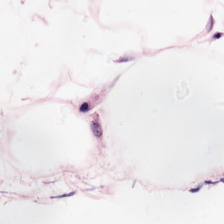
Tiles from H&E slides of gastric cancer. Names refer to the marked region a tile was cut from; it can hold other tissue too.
Region of adipose tissue.
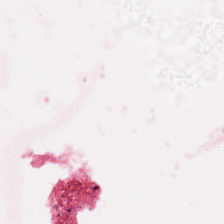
Region of mucin.
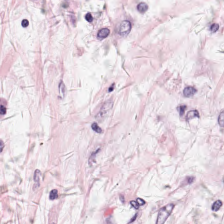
Region of stroma.
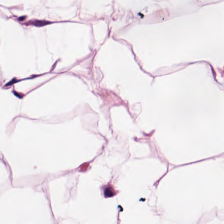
Region of adipose tissue.